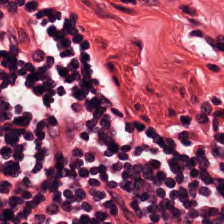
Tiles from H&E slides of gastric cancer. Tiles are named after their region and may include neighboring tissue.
Tissue class: lymphocyte aggregate.